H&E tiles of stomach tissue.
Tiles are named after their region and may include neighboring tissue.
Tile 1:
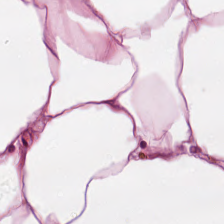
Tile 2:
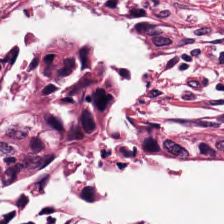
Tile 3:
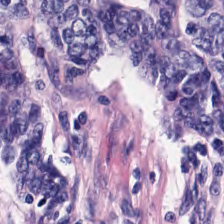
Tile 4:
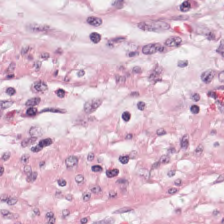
Tile 1: adipose tissue.
Tile 2: tumor epithelium.
Tile 3: tumor epithelium.
Tile 4: stroma.